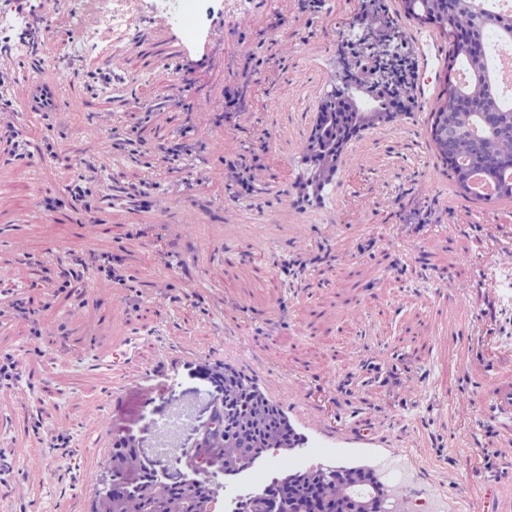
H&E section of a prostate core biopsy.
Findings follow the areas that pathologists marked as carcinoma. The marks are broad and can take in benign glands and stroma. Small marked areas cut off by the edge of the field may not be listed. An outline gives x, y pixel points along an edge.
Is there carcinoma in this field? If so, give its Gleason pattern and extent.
Yes: prostatic adenocarcinoma, Gleason pattern 4.
Pattern 4 in about 30% of the tissue.
Cribriform glands are present.
Pattern 4:
(511, 0) (358, 0) (312, 101) (277, 103) (322, 126) (309, 207) (337, 216) (362, 172) (412, 133) (457, 213) (479, 215) (408, 286) (289, 365) (206, 358) (144, 376) (82, 511) (218, 511) (221, 500) (228, 511) (402, 511) (406, 482) (316, 434) (311, 408) (334, 375) (479, 271) (511, 227)